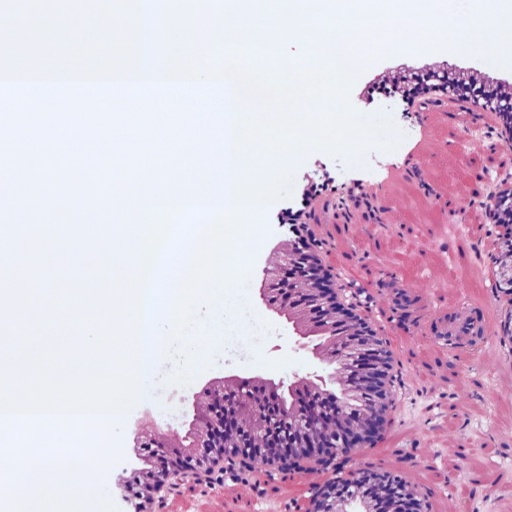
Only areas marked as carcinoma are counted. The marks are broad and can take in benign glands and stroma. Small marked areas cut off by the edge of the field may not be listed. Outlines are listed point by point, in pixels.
Prostate needle biopsy, H&E, 10×.
Benign prostatic tissue; no carcinoma.